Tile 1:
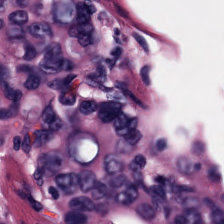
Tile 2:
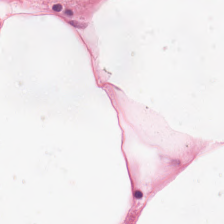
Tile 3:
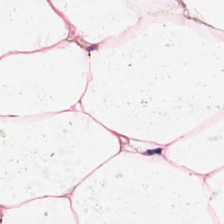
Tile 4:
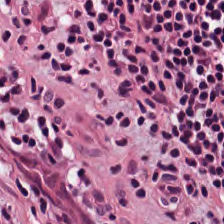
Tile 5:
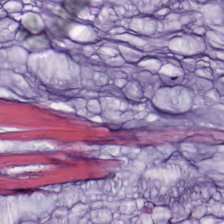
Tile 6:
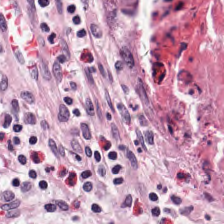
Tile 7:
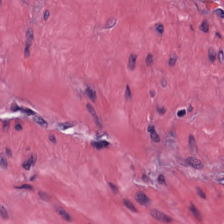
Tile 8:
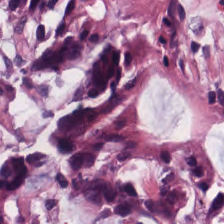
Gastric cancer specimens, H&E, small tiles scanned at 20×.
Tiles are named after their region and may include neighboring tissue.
Tile 1: tumor epithelium.
Tile 2: adipose tissue.
Tile 3: adipose tissue.
Tile 4: lymphocyte aggregate.
Tile 5: mucin.
Tile 6: stroma.
Tile 7: smooth muscle.
Tile 8: tumor epithelium.